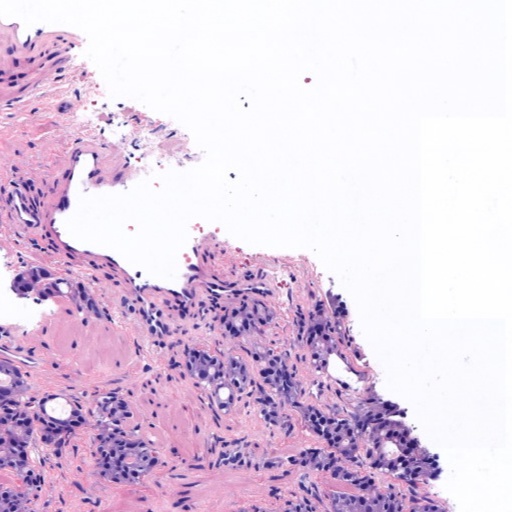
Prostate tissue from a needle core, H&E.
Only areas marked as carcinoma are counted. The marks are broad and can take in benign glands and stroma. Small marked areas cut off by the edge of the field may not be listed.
Adenocarcinoma, Gleason pattern 4 in about 55% of the tissue.